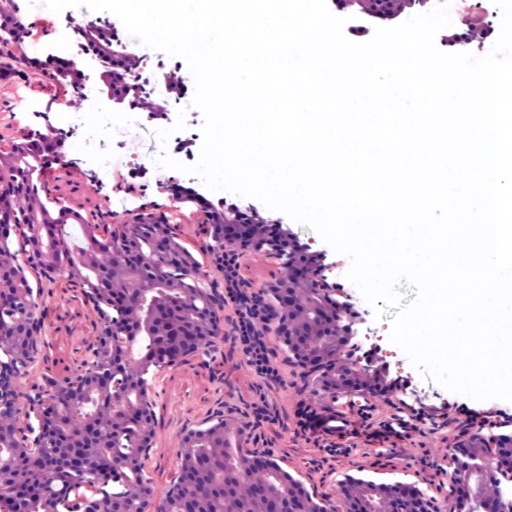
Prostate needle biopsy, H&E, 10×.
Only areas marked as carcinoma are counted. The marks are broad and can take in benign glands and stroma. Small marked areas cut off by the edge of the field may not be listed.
Adenocarcinoma of the prostate, Gleason pattern 4 in about 20% of the tissue.
No cribriform glands.